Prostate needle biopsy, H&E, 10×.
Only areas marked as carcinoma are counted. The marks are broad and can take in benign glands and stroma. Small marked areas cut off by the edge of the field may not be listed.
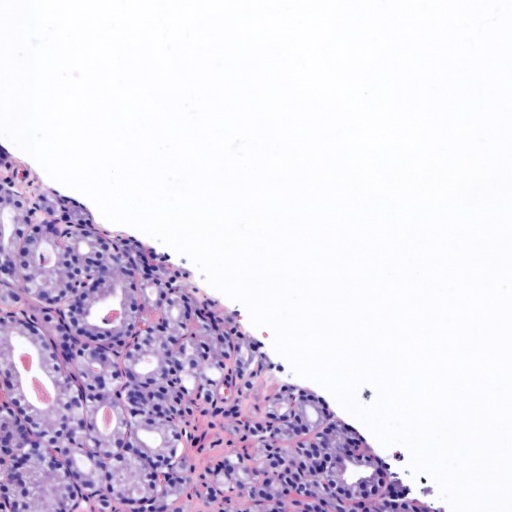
Diagnosis: adenocarcinoma
Gleason pattern 4: about 90% of the tissue
No cribriform glands.